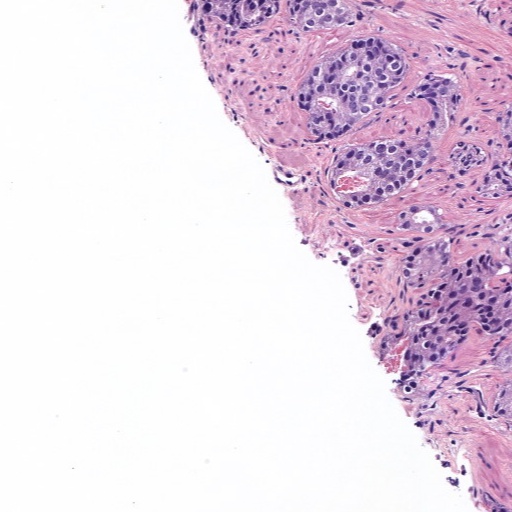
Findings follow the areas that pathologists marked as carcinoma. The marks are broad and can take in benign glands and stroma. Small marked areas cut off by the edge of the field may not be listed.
Prostate tissue from a needle core, H&E.
Prostatic adenocarcinoma, Gleason pattern 4 in about 70% of the tissue.